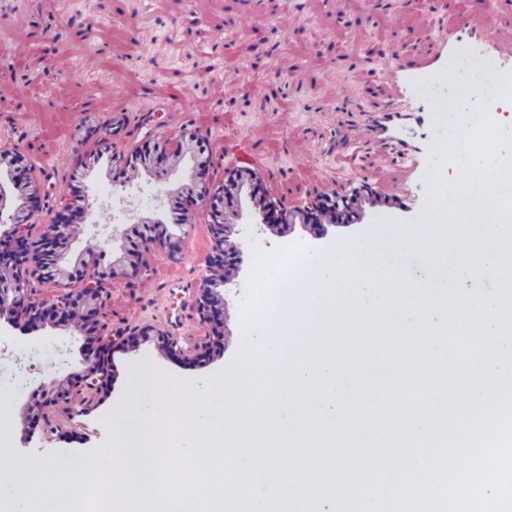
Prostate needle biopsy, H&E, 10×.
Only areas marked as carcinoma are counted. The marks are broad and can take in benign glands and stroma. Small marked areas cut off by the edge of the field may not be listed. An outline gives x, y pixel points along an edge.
Benign prostatic tissue; no carcinoma.